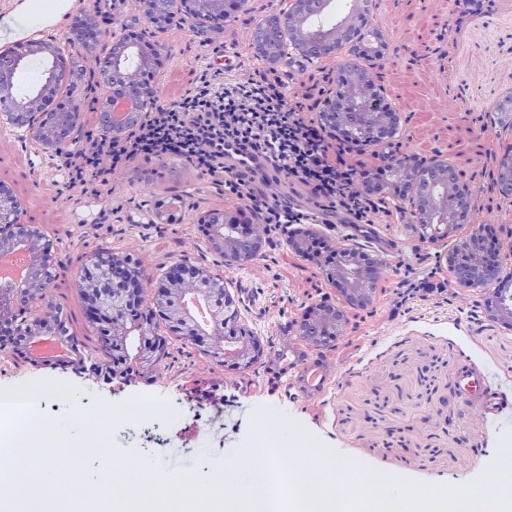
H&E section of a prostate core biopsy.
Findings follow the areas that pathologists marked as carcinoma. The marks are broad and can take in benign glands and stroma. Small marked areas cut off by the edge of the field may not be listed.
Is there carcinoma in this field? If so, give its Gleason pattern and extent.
Yes: adenocarcinoma, Gleason pattern 3.
Pattern 3 in about 70% of the tissue.